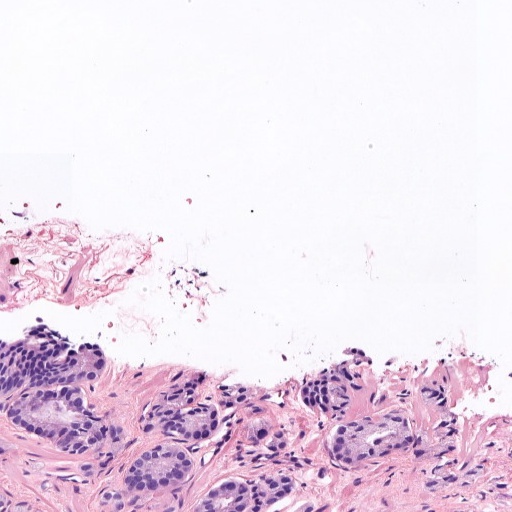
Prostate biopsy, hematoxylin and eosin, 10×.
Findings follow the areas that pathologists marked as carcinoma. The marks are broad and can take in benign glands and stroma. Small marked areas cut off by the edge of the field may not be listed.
Adenocarcinoma, Gleason pattern 4 in about 10% of the tissue.